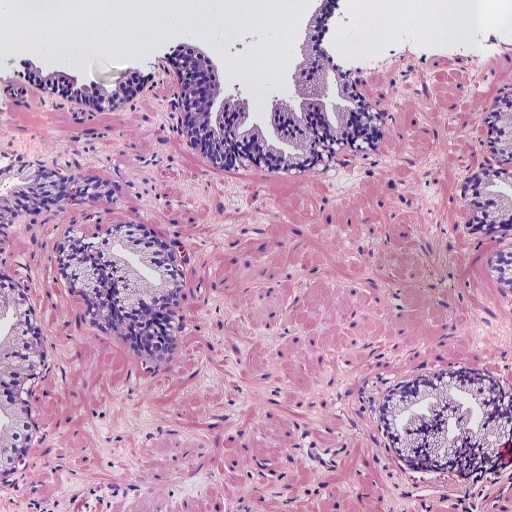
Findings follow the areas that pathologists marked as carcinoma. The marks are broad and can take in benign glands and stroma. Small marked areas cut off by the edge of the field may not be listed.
Prostate tissue from a needle core, H&E.
Benign prostatic tissue; no carcinoma.